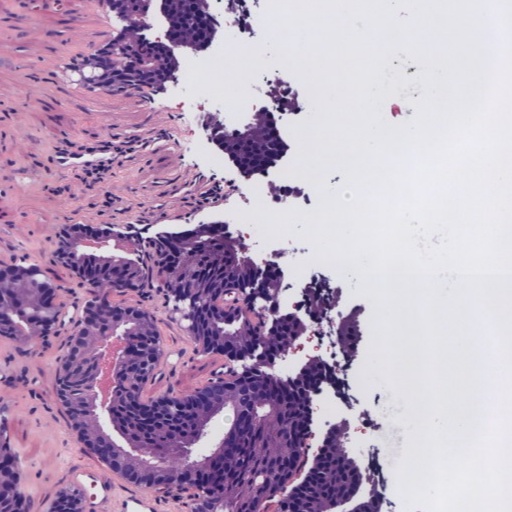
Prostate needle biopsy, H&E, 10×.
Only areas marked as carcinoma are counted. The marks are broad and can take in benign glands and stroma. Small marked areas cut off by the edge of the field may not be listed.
Diagnosis: prostatic adenocarcinoma
Gleason pattern 4: about 45% of the tissue
There is a cribriform component.